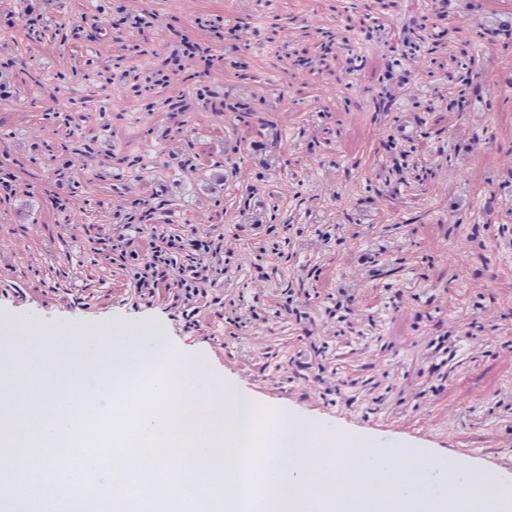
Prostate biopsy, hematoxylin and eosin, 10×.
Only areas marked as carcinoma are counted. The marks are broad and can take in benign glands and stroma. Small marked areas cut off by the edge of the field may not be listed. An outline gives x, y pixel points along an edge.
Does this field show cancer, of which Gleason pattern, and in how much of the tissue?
Yes: adenocarcinoma, Gleason pattern 5.
Pattern 5 in nearly all of the tissue.
Pattern 5:
0,0 0,293 160,312 511,464 511,0